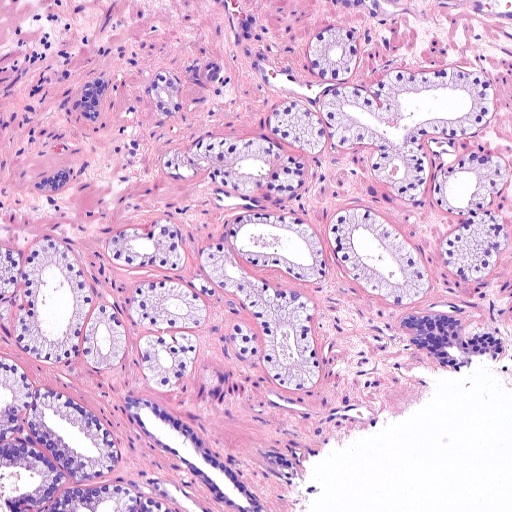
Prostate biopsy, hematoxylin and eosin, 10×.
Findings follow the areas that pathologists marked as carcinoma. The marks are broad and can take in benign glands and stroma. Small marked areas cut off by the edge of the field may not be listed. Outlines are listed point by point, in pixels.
Diagnosis: adenocarcinoma
Gleason pattern 3: about 50% of the tissue
Pattern 3:
(0, 356) (0, 511) (266, 511) (187, 427) (131, 395) (121, 400) (122, 415) (157, 454) (160, 473) (122, 479) (117, 439) (88, 404) (38, 386)
(486, 78) (424, 66) (349, 86) (359, 42) (333, 27) (305, 48) (306, 66) (324, 85) (317, 96) (270, 104) (266, 135) (250, 138) (205, 135) (186, 116) (182, 84) (158, 71) (146, 99) (178, 147) (160, 154) (162, 175) (181, 184) (216, 181) (267, 209) (234, 219) (216, 246) (185, 254) (183, 234) (165, 219) (106, 234) (97, 250) (138, 278) (121, 308) (92, 300) (87, 275) (63, 247) (47, 240) (24, 251) (0, 247) (0, 296) (17, 308) (17, 348) (48, 365) (65, 364) (78, 349) (98, 371) (128, 353) (146, 391) (171, 396) (197, 367) (202, 306) (232, 300) (247, 319) (226, 332) (234, 359) (258, 364) (287, 395) (309, 391) (323, 378) (315, 304) (322, 286) (345, 285) (367, 302) (403, 308) (426, 302) (434, 283) (477, 286) (501, 269) (511, 248) (505, 160) (472, 151) (431, 170) (421, 156) (424, 141) (459, 140) (490, 119)